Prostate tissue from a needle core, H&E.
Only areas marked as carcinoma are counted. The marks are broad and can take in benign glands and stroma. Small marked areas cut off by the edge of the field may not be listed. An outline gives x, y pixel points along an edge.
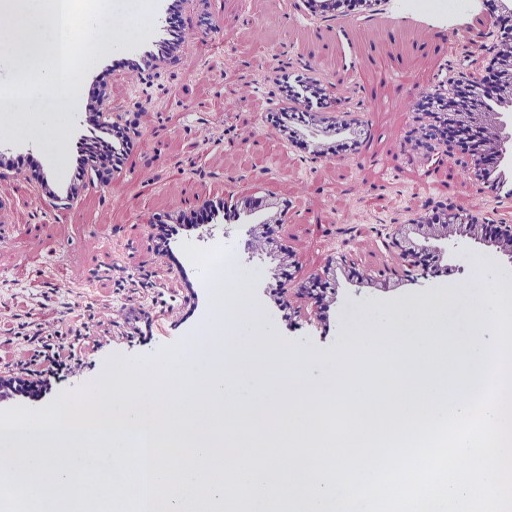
Benign prostatic tissue; no carcinoma.